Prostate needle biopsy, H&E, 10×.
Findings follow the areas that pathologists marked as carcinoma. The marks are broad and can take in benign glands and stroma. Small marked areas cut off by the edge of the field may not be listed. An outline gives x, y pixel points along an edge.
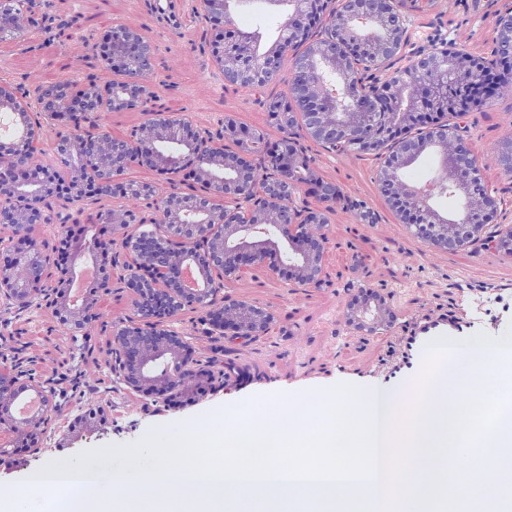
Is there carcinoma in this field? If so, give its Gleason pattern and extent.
Yes: adenocarcinoma of the prostate, Gleason pattern 3.
Pattern 3 in about 90% of the tissue.
Pattern 3:
0,0 0,470 264,371 222,343 284,323 240,275 387,329 324,258 340,221 511,267 511,0